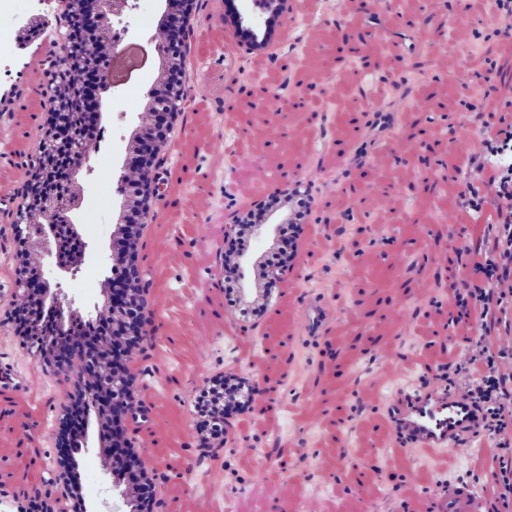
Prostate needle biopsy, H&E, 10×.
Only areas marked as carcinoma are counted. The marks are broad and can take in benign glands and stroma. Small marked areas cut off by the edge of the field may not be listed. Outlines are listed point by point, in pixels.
No carcinoma. Benign prostate.